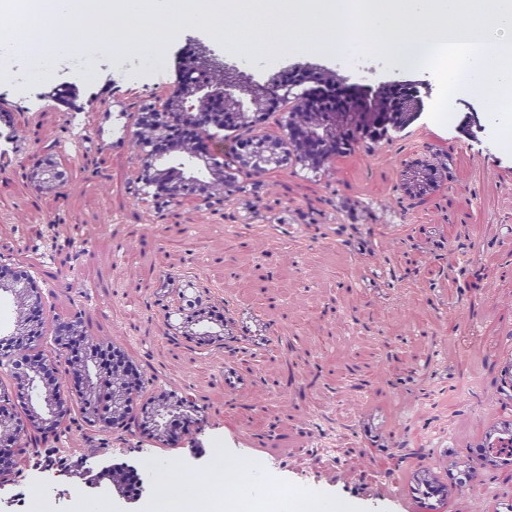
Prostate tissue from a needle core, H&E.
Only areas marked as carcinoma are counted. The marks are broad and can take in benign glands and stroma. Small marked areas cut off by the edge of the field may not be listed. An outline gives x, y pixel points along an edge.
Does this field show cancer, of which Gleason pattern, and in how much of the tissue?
Yes: prostatic adenocarcinoma, Gleason pattern 3.
Pattern 3 in about 30% of the tissue.
Pattern 3:
0,251 0,295 8,295 12,305 11,328 0,332 0,477 8,477 16,465 24,416 38,438 56,436 65,429 57,373 39,345 64,362 70,401 91,430 115,426 127,435 140,433 143,439 179,445 208,421 208,399 197,391 179,392 173,384 139,401 142,371 138,359 96,336 87,318 53,317 46,329 36,276
0,94 0,175 16,166 37,193 48,195 63,188 68,174 61,154 38,157 21,153 17,149 17,113 8,98
94,129 95,148 111,155 130,145 141,161 133,173 119,173 118,185 159,219 173,215 175,195 183,194 212,221 263,223 297,247 314,237 315,225 357,258 380,256 379,218 386,209 460,186 456,153 447,162 439,160 441,145 425,142 398,161 388,195 373,201 348,187 331,160 300,159 289,140 252,128 224,135 189,130 173,122 151,93 113,98
166,272 158,286 157,304 178,306 178,315 167,319 165,326 181,344 183,355 180,363 186,363 189,358 189,341 218,366 224,384 231,391 244,392 247,386 241,366 222,355 218,347 234,347 250,361 274,351 275,336 267,316 254,306 221,305 197,284 189,270
511,360 488,373 490,386 505,411 505,420 488,424 441,457 417,462 403,473 403,492 412,508 418,511 446,511 453,506 463,508 467,494 483,488 488,479 505,473 511,475